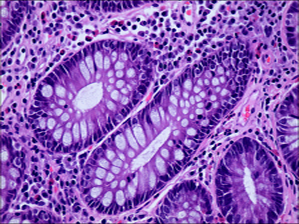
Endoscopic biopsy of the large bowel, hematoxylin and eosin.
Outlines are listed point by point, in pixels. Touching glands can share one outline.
Epithelium:
27,0 0,0 0,48 6,45 22,25 27,13
4,136 0,136 0,214 21,187 24,168 20,146
59,217 54,216 51,213 44,211 38,211 35,209 25,212 8,214 3,216 0,220 0,223 63,223
146,50 101,40 57,66 34,95 28,120 36,137 65,152 100,140 142,98 152,79
79,4 102,11 120,11 145,3 165,0 79,0
251,54 240,44 224,47 161,88 85,162 81,184 87,202 100,212 116,213 160,189 237,103 252,70
211,195 197,182 183,180 168,191 157,210 155,223 210,223
238,139 216,173 219,209 229,223 273,223 283,207 275,167 257,142 248,137
298,85 291,90 289,96 280,103 277,109 278,146 283,156 288,161 292,171 297,176
293,0 286,12 285,32 290,46 298,51 298,0
Impression: low-grade dysplasia (intraepithelial neoplasia).